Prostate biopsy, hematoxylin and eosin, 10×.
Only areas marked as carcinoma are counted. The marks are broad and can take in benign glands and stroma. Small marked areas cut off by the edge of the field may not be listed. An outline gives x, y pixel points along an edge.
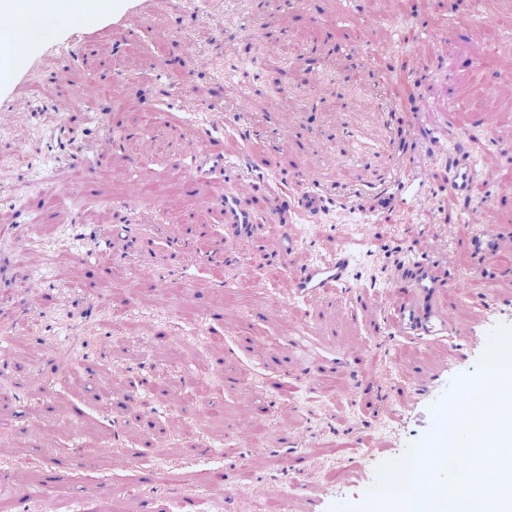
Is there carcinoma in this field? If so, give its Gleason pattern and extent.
Benign prostatic tissue; no carcinoma.